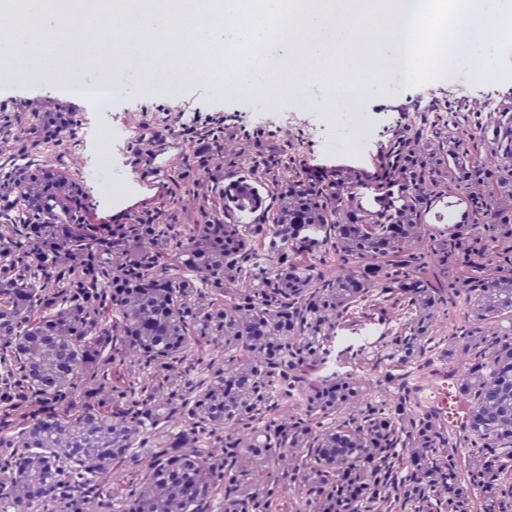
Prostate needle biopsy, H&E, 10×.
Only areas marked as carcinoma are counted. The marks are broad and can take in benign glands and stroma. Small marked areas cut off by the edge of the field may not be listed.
Diagnosis: adenocarcinoma of the prostate
Gleason pattern 4: about 75% of the tissue
Gleason pattern 5: about 10% of the tissue
No cribriform glands.